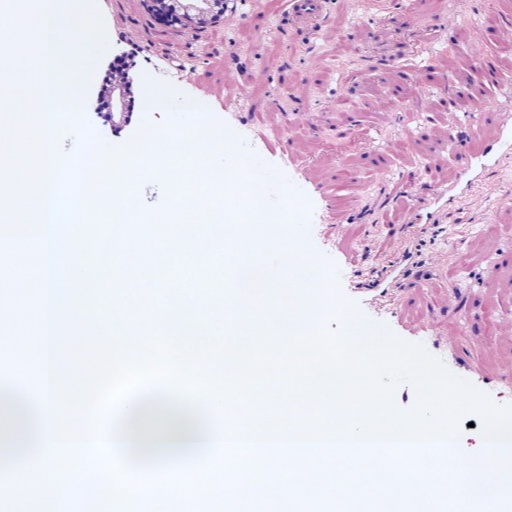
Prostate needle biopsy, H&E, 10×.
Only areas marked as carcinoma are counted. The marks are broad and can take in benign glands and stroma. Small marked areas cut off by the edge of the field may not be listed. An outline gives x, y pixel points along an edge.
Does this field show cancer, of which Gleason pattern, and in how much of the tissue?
Benign prostatic tissue; no carcinoma.